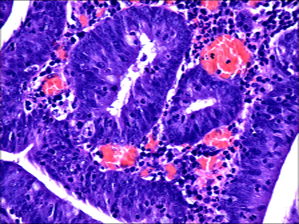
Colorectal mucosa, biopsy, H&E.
Impression: high-grade dysplasia (intraepithelial neoplasia).